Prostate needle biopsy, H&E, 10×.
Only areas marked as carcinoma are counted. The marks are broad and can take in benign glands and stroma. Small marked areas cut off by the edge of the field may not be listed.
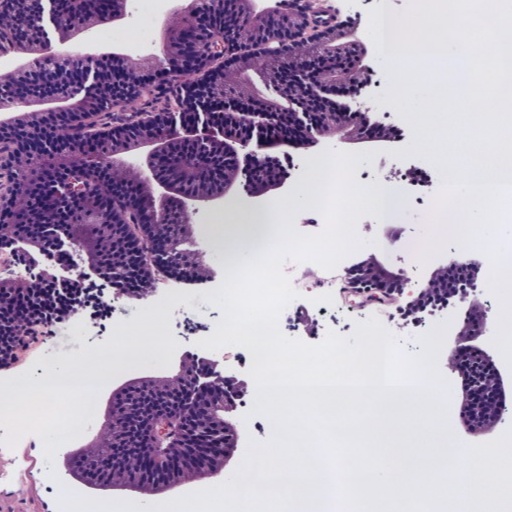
Diagnosis: prostatic adenocarcinoma
Gleason pattern 4: about 70% of the tissue